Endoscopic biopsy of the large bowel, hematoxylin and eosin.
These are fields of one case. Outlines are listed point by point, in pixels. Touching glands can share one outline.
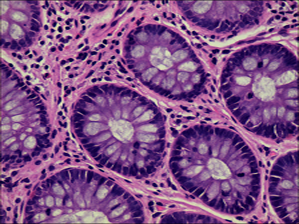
Glands in the picture above:
(0, 0) (0, 46) (18, 49) (28, 45) (32, 35) (41, 26) (38, 0)
(0, 58) (0, 160) (29, 160) (51, 145) (43, 103) (12, 65)
(23, 222) (142, 223) (140, 202) (93, 171) (67, 168) (30, 194)
(97, 81) (79, 97) (71, 116) (72, 135) (101, 164) (120, 174) (147, 176) (161, 164) (165, 117) (134, 91)
(133, 29) (124, 44) (123, 55) (143, 84) (160, 94) (187, 101) (203, 90) (205, 72) (182, 37) (162, 25)
(181, 132) (171, 143) (170, 167) (182, 187) (220, 211) (248, 213) (259, 193) (259, 175) (243, 140) (231, 129) (204, 124)
(176, 0) (185, 17) (214, 31) (243, 26) (258, 18) (262, 0)
(238, 49) (229, 58) (220, 85) (232, 118) (267, 137) (298, 133) (298, 57) (281, 44)
(298, 151) (279, 157) (269, 178) (270, 203) (284, 223) (298, 223)
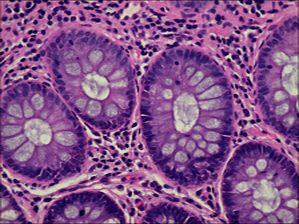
Glands in the picture above:
(123, 48) (89, 32) (64, 33) (46, 49) (51, 85) (17, 79) (0, 89) (0, 165) (36, 179) (79, 171) (87, 136) (76, 117) (113, 128) (134, 108) (134, 69)
(0, 184) (0, 223) (26, 223) (15, 200) (5, 187)
(44, 220) (44, 223) (123, 223) (122, 208) (107, 194) (96, 191) (73, 193) (55, 201)
(139, 223) (200, 223) (200, 221) (194, 214) (188, 212) (183, 208) (172, 207) (166, 203) (160, 203) (152, 206)
(179, 46) (164, 50) (144, 68) (142, 131) (168, 177) (198, 184) (218, 165) (228, 144) (231, 92) (222, 66)
(239, 145) (221, 181) (223, 207) (229, 220) (298, 223) (298, 173) (293, 164) (256, 142)
(281, 19) (262, 42) (254, 81) (264, 121) (298, 138) (298, 17)
Findings: bland colorectal crypts without dysplasia.